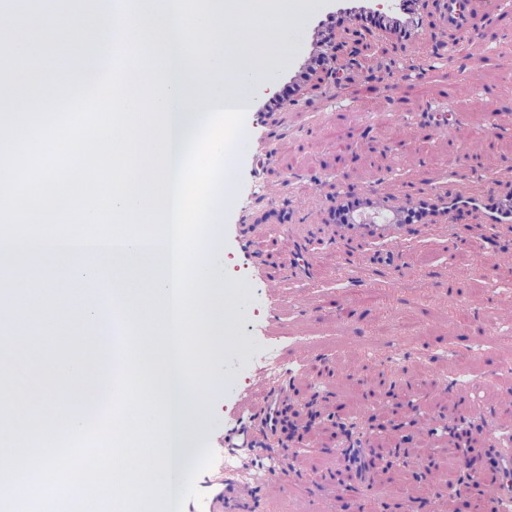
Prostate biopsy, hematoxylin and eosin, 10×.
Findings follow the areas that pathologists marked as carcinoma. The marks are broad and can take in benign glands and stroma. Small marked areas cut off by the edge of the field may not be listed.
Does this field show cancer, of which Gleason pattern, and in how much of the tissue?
Benign prostatic tissue; no carcinoma.